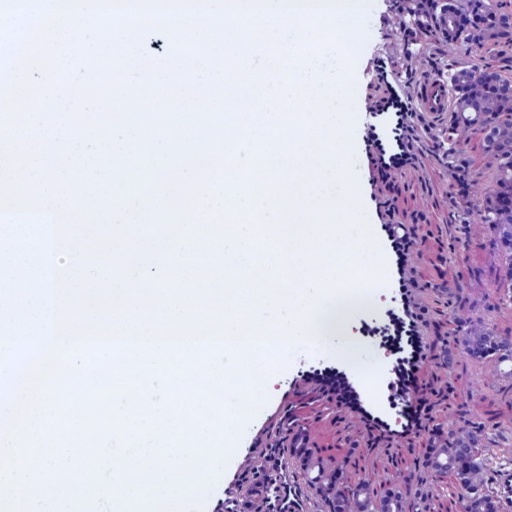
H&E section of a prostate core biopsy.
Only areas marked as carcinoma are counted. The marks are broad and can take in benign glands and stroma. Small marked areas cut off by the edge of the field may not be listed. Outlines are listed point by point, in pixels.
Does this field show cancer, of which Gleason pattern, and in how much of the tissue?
Yes: prostatic adenocarcinoma, Gleason pattern 4.
Pattern 4 in about 25% of the tissue.
Cribriform pattern: absent.
Pattern 4:
394,0 393,29 424,119 475,206 511,307 511,0